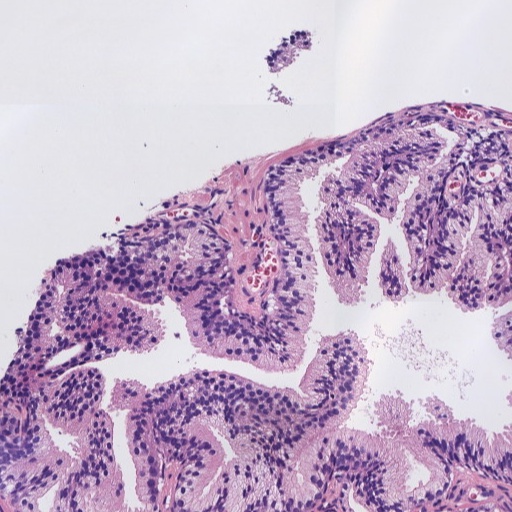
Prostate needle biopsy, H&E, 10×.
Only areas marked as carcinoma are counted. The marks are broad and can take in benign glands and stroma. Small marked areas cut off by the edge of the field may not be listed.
No carcinoma. Benign prostate.